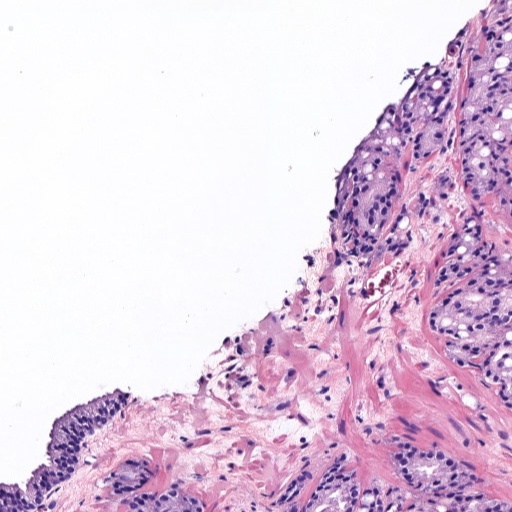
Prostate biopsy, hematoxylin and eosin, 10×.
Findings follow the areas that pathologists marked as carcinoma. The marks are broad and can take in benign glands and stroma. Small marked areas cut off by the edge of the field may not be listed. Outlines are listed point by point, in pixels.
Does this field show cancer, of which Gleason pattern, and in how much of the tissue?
Yes: adenocarcinoma of the prostate, Gleason pattern 4.
Pattern 4 in about 45% of the tissue.
No cribriform glands.
Pattern 4:
81,511 217,511 169,470 142,459 113,461 104,470 100,493
509,511 482,479 466,467 414,443 399,444 394,448 391,460 394,473 391,476 366,482 355,464 337,460 308,480 299,495 286,499 276,510
498,0 398,120 361,146 332,203 332,242 355,268 424,246 453,251 431,337 511,418 511,0